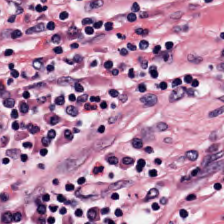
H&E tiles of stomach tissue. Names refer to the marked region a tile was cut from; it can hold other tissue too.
Tissue type: lymphocyte aggregate.
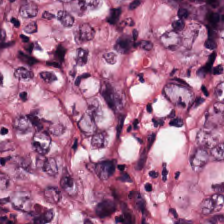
Tissue type: tumor epithelium.